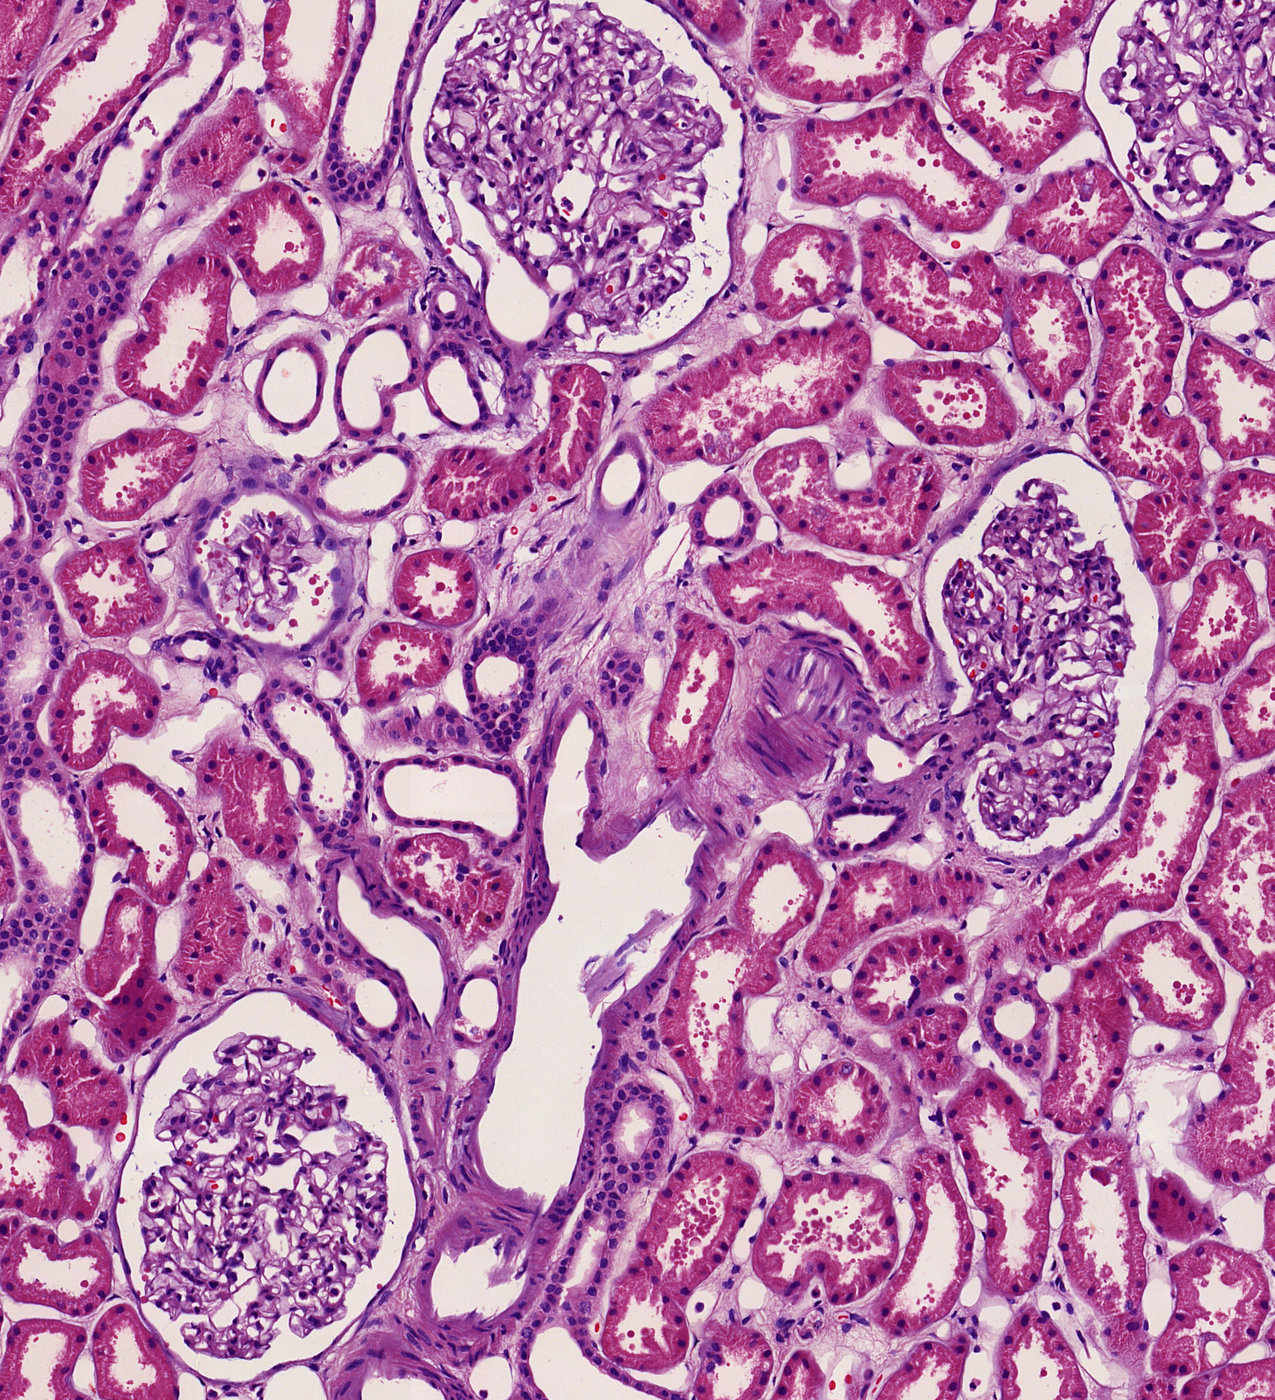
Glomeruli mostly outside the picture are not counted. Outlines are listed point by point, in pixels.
Renal histology.
Normal glomerulus: 278,965 194,996 121,1136 103,1220 119,1300 162,1367 241,1390 389,1311 421,1212 424,1150 352,1020
Normal glomerulus: 229,464 203,511 210,592 265,649 345,643 345,561 309,491
Normal glomerulus: 448,0 410,73 402,149 410,215 475,342 540,376 609,379 726,304 760,238 758,97 679,0 (cut by the edge)
Normal glomerulus: 1041,420 942,498 922,762 982,867 1098,828 1162,722 1186,604 1147,484
Normal glomerulus: 1087,0 1067,86 1077,152 1109,218 1168,261 1274,258 1274,0 (cut by the edge)
5 glomeruli, none sclerosed.